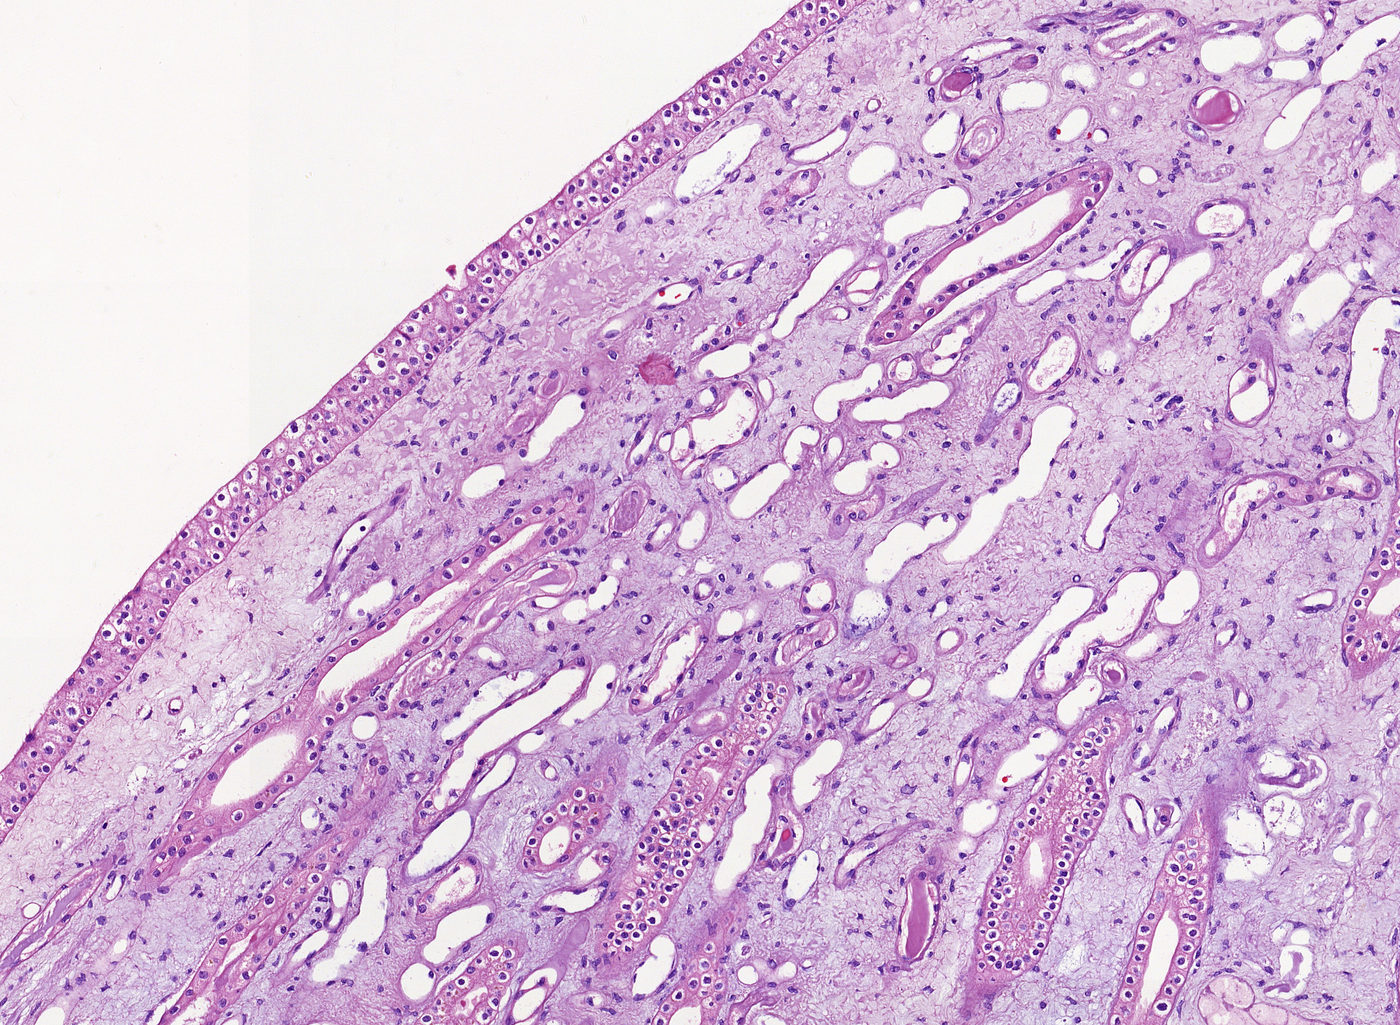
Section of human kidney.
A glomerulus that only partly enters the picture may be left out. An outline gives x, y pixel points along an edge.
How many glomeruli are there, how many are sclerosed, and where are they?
No glomeruli in this field.